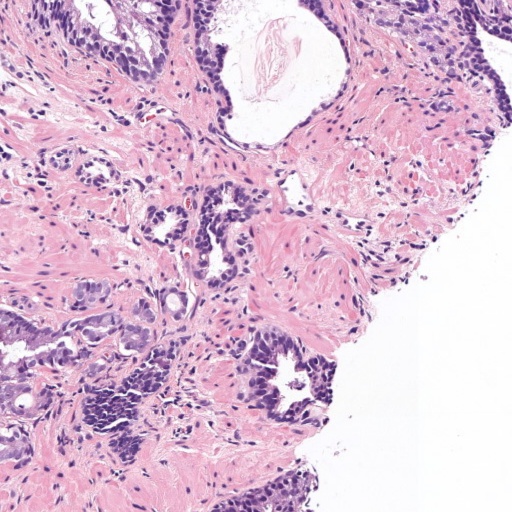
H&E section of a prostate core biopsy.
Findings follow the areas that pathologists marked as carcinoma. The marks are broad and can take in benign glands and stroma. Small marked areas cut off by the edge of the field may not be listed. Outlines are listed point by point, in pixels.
Diagnosis: adenocarcinoma
Gleason pattern 3: about 5% of the tissue
Pattern 3:
50,384 30,381 0,388 0,472 17,470 34,459 40,429 55,413 58,401
187,288 163,282 147,296 132,297 117,296 113,282 105,274 85,274 72,282 67,295 74,316 72,328 85,354 85,378 111,375 151,348 161,329 183,322 190,306